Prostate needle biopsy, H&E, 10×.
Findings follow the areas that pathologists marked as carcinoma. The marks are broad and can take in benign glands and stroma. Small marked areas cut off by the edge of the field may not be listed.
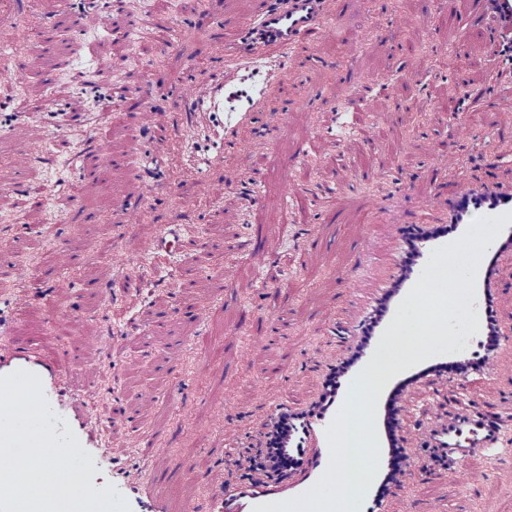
Benign prostatic tissue; no carcinoma.